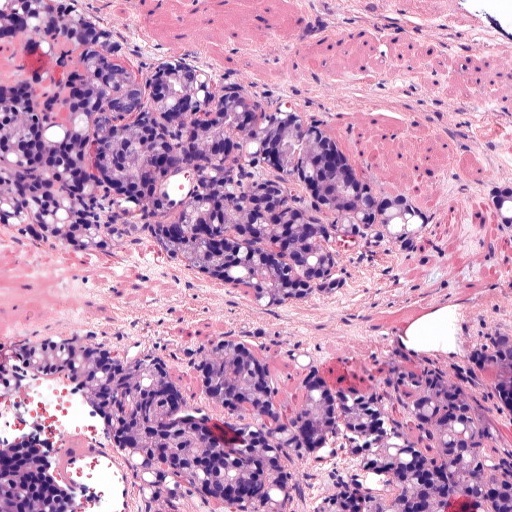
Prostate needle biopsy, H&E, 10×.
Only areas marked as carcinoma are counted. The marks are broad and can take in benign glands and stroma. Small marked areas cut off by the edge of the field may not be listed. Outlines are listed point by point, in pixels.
Adenocarcinoma, Gleason pattern 4 in about 25% of the tissue.
Cribriform pattern: absent.
Pattern 4:
0,0 0,38 40,31 85,45 83,66 53,87 0,87 0,233 249,290 260,308 342,288 333,216 384,237 429,228 405,193 375,193 318,123 218,96 188,63 135,68 106,25 93,42 89,22 55,0